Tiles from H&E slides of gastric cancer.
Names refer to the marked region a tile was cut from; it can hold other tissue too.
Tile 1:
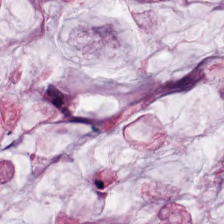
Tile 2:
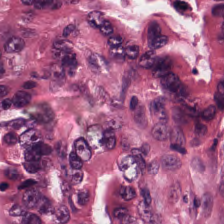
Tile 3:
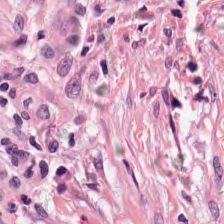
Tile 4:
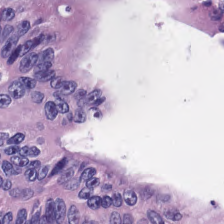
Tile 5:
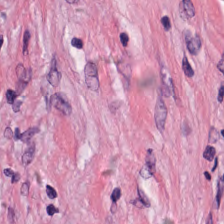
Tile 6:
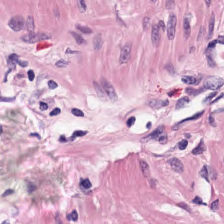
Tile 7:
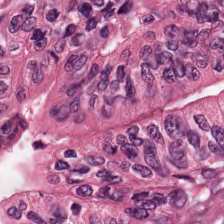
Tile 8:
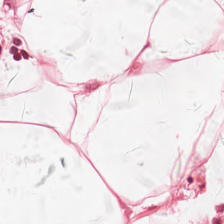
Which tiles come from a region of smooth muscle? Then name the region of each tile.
Tile 6.
Tile 1: mucin.
Tile 2: tumor epithelium.
Tile 3: stroma.
Tile 4: tumor epithelium.
Tile 5: stroma.
Tile 6: smooth muscle.
Tile 7: tumor epithelium.
Tile 8: adipose tissue.